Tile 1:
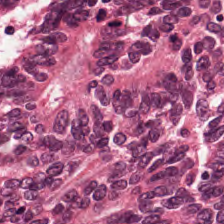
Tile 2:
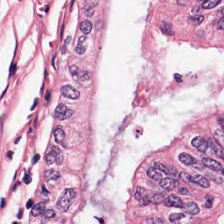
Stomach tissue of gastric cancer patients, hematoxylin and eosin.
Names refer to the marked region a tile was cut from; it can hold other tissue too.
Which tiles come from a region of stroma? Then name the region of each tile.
None of them.
Tile 1: tumor epithelium.
Tile 2: tumor epithelium.